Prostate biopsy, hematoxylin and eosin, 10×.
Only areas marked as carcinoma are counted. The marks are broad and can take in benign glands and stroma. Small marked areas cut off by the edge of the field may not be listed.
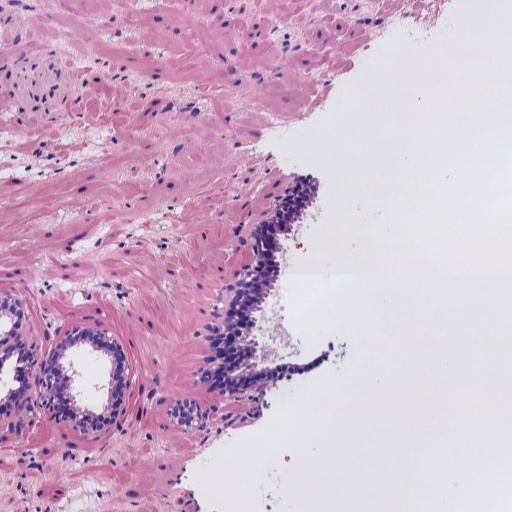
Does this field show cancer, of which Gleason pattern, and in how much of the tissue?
Benign prostatic tissue; no carcinoma.